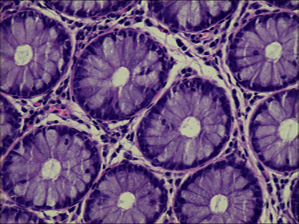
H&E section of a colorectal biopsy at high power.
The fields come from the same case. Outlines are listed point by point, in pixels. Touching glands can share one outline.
Glands in the picture above:
23,11 0,22 0,91 34,95 49,88 62,74 69,57 69,36 62,25 42,13
0,95 0,156 5,152 12,142 15,130 19,126 18,123 20,120 18,117 19,113 15,109 10,107 7,104 4,97
81,132 54,125 25,136 0,170 4,189 15,201 37,208 60,208 78,200 99,169 96,148
0,205 0,223 44,223 31,212
48,0 57,9 65,10 70,14 76,14 80,16 90,16 94,14 103,14 106,12 115,10 119,6 124,6 130,1 130,0
146,35 131,30 108,33 80,55 74,92 93,117 108,120 132,115 156,93 167,74 166,61
167,191 142,166 115,166 99,179 87,202 86,216 91,223 153,223 165,206
222,88 194,78 169,90 153,106 138,136 153,165 184,169 217,154 230,125
147,0 148,8 158,19 178,29 194,30 232,12 237,0
256,179 234,162 208,165 184,181 174,209 181,223 255,223 262,206
298,16 264,15 237,33 228,59 244,86 274,90 298,80
297,89 273,95 257,109 250,124 252,144 260,160 280,171 298,168
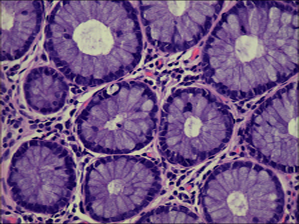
Glands in the picture above:
43,0 0,0 0,60 18,58 29,48 39,30
26,141 12,158 7,179 12,197 32,211 56,211 67,203 75,185 75,165 67,151 56,143
43,66 33,69 27,75 24,96 34,109 48,114 62,107 68,86 55,70
60,0 48,19 44,47 68,79 93,86 119,78 135,66 142,46 137,11 127,0
144,83 123,81 93,97 76,120 79,138 87,148 126,153 150,141 157,105
151,161 138,155 116,155 92,164 85,178 85,204 90,215 100,222 110,222 139,212 160,188 159,171
136,222 136,223 202,223 202,221 194,213 189,211 184,206 181,206 179,208 174,206 162,206 157,209 147,212
148,41 166,52 192,46 207,32 223,0 139,0
194,87 178,89 168,97 159,127 159,140 168,158 184,166 217,152 228,141 234,124 226,105
298,11 275,0 239,0 222,14 206,41 201,77 233,99 253,97 298,72
207,178 201,197 208,223 277,222 283,192 268,169 236,161 219,166
295,82 263,101 245,128 252,156 285,172 298,171 298,83
Findings: benign colorectal glands without dysplasia.